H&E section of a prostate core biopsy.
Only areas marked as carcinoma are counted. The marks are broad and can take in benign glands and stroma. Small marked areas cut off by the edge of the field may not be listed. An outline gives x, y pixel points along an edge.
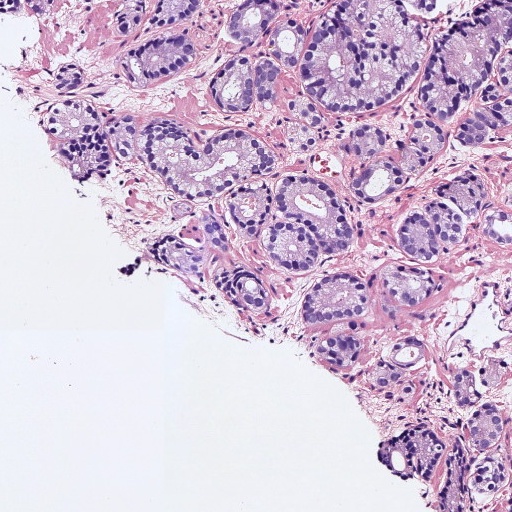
Adenocarcinoma of the prostate, Gleason pattern 3 in about 35% and pattern 4 in about 5% of the tissue.
Pattern 3:
(114, 0) (108, 14) (120, 82) (140, 95) (195, 84) (211, 108) (210, 126) (197, 131) (164, 105) (151, 105) (141, 148) (143, 176) (160, 199) (219, 206) (221, 222) (256, 253) (216, 268) (211, 297) (239, 319) (295, 343) (324, 329) (423, 318) (457, 303) (455, 280) (443, 268) (391, 259) (375, 248) (386, 213) (414, 180) (397, 156) (340, 174) (299, 169) (285, 143) (256, 127) (260, 69) (253, 52) (278, 23) (281, 4)
Pattern 4:
(305, 37) (308, 72) (327, 98) (368, 99) (394, 92) (427, 69) (443, 17) (422, 0) (324, 0)